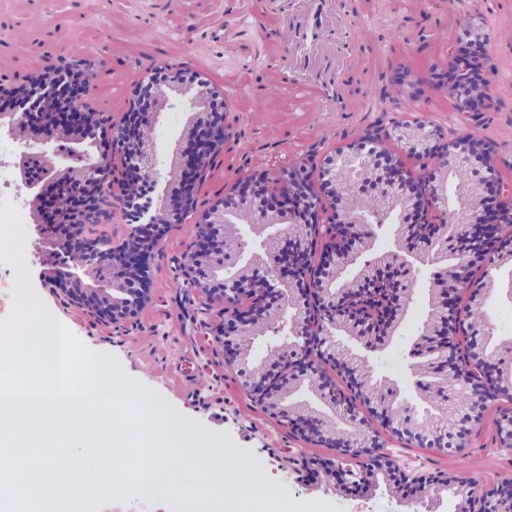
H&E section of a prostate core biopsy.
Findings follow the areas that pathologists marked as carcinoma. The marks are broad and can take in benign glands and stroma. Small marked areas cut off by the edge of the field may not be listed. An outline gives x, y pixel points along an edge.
Benign prostatic tissue; no carcinoma.